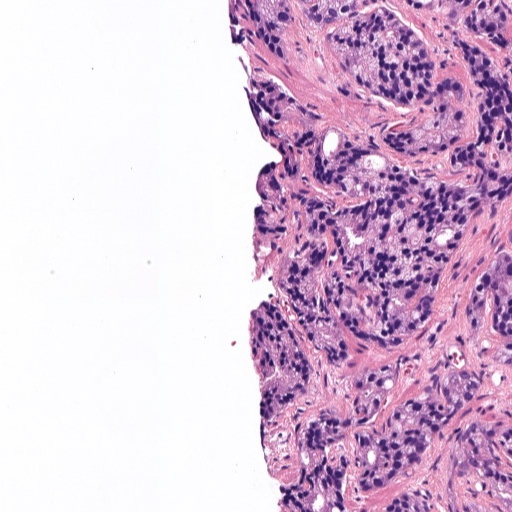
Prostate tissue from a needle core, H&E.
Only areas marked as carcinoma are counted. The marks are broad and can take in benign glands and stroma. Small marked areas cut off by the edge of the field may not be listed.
Adenocarcinoma of the prostate, Gleason pattern 4 in nearly all of the tissue.